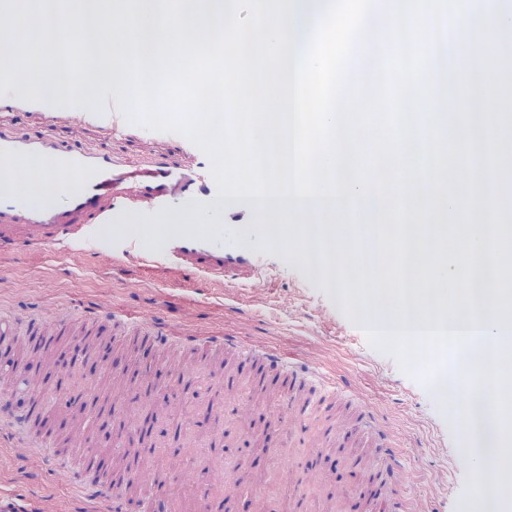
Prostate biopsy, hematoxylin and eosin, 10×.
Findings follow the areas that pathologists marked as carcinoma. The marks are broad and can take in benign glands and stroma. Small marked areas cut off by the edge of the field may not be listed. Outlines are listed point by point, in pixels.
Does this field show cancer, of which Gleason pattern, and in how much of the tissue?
No carcinoma. Benign prostate.